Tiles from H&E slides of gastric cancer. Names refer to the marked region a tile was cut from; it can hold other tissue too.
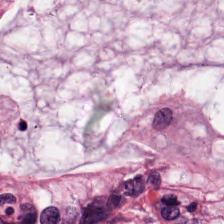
Mucus.
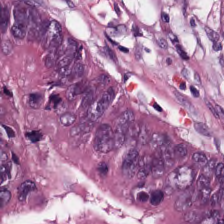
Tumor epithelium.
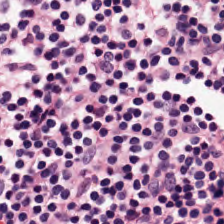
Lymphocyte aggregate.
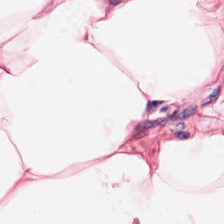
Adipose tissue.
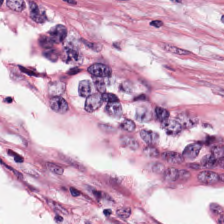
Tumor epithelium.
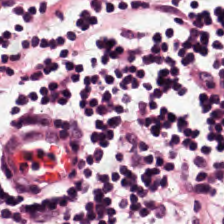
Lymphocyte aggregate.
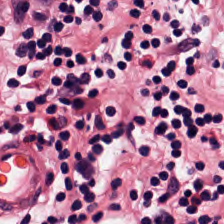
Lymphocyte aggregate.
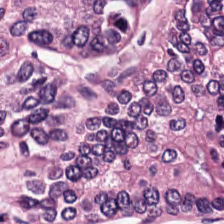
Tumor epithelium.